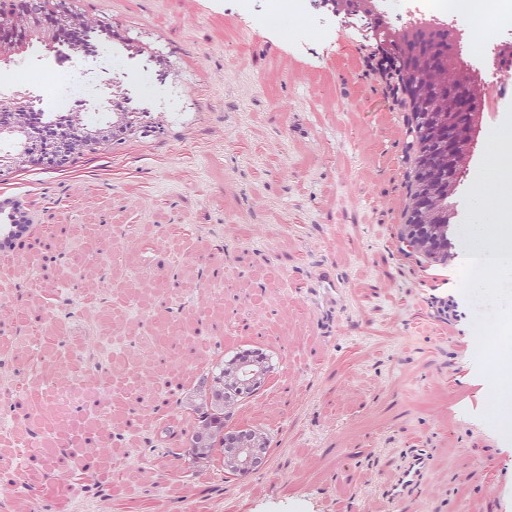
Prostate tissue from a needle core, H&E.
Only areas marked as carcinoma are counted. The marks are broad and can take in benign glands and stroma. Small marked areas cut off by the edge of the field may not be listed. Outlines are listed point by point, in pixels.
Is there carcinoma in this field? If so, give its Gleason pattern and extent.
Yes: prostatic adenocarcinoma, Gleason patterns 4 and 3.
Pattern 4 in about 10% and pattern 3 in under 5% of the tissue.
Pattern 4:
(0, 6) (0, 67) (16, 67) (22, 55) (34, 54) (39, 62) (50, 60) (60, 69) (76, 65) (77, 73) (84, 78) (90, 73) (90, 62) (100, 57) (102, 45) (115, 44) (130, 62) (139, 62) (144, 72) (152, 72) (153, 79) (161, 87) (181, 88) (181, 106) (176, 115) (136, 105) (129, 88) (129, 74) (125, 70) (109, 73) (104, 66) (99, 81) (104, 88) (103, 107) (91, 107) (90, 101) (80, 95) (64, 112) (47, 112) (45, 97) (40, 92) (14, 88) (9, 93) (0, 93) (0, 136) (19, 137) (18, 149) (0, 149) (0, 179) (34, 170) (73, 167) (124, 141) (141, 136) (168, 141) (187, 136) (199, 127) (204, 92) (197, 69) (158, 38) (130, 25) (106, 6) (91, 0) (31, 0) (18, 6)
(275, 354) (268, 349) (259, 350) (239, 345) (221, 356) (215, 363) (213, 371) (202, 375) (179, 402) (180, 408) (188, 410) (197, 421) (192, 431) (189, 447) (181, 453) (171, 451) (167, 447) (166, 441) (176, 435) (176, 430) (173, 426) (166, 425) (156, 434) (160, 440) (144, 453) (144, 460) (154, 462) (167, 457) (174, 460) (207, 459) (219, 440) (220, 443) (223, 433) (229, 427) (239, 407) (278, 369) (279, 361)
Pattern 3:
(272, 433) (252, 425) (241, 431) (226, 431) (220, 444) (223, 454) (222, 469) (239, 477) (248, 476) (258, 470) (265, 460) (265, 452) (272, 445)